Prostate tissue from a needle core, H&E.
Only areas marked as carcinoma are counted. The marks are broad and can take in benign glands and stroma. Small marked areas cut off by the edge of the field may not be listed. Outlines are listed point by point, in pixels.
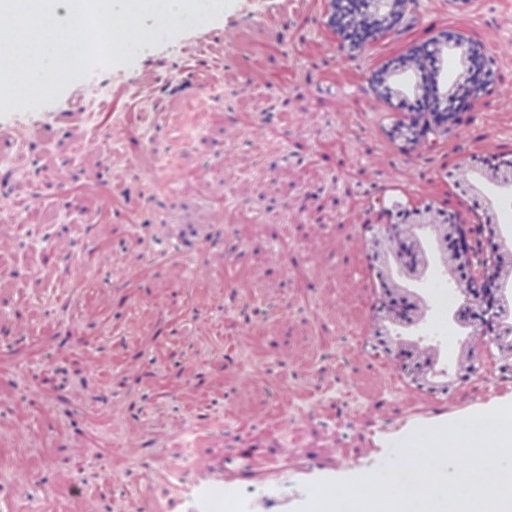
Benign prostatic tissue; no carcinoma.